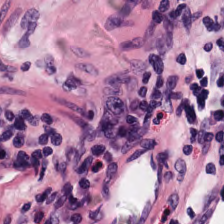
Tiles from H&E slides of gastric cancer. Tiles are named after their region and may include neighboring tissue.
Lymphocyte aggregate.
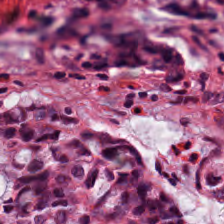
Tumor epithelium.
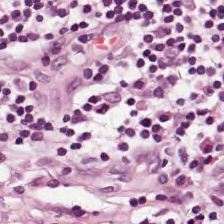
Lymphocyte aggregate.
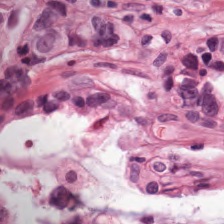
Tumor epithelium.
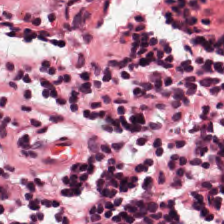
Lymphocyte aggregate.
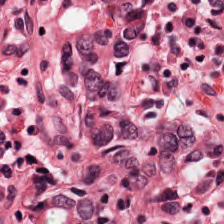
Tumor epithelium.